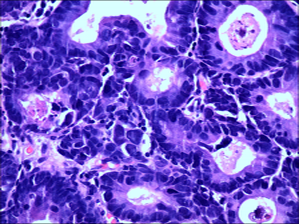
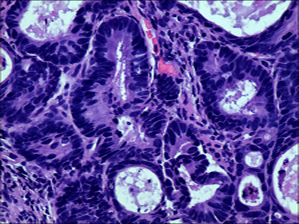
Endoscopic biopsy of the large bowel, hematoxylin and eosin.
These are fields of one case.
This is colorectal adenocarcinoma.